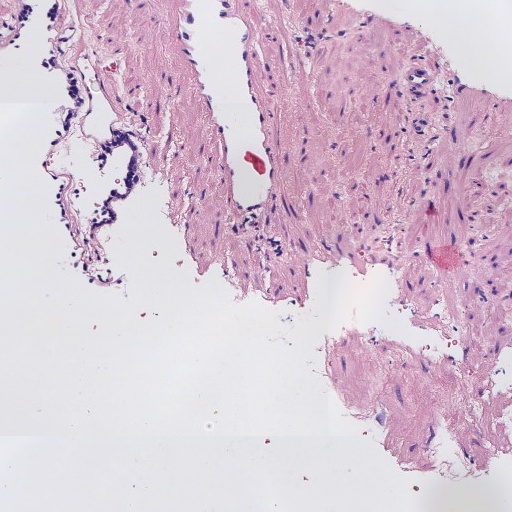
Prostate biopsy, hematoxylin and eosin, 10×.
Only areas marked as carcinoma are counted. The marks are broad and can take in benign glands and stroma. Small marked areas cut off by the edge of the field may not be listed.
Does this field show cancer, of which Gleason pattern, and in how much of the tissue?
No carcinoma. Benign prostate.